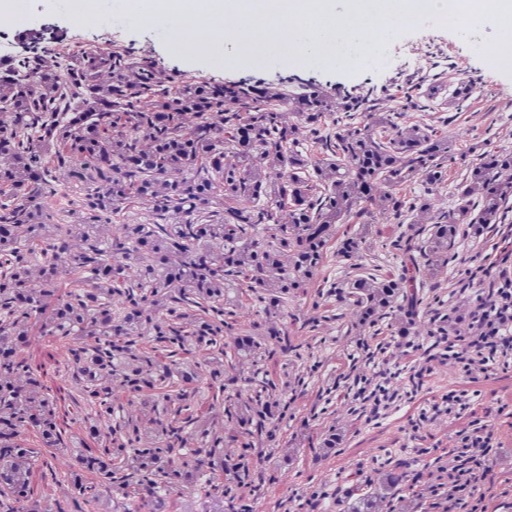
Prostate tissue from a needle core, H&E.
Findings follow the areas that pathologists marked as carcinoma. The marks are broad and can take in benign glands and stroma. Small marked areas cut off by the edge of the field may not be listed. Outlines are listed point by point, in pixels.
Diagnosis: adenocarcinoma of the prostate
Gleason pattern 5: nearly all of the tissue
Pattern 5:
(0, 83) (0, 511) (511, 511) (502, 128)